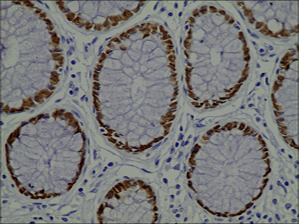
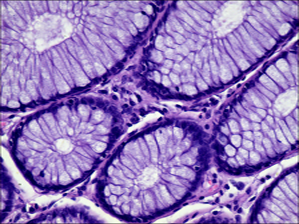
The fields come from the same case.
Endoscopic biopsy of the large bowel, hematoxylin and eosin.
Impression: normal mucosa.